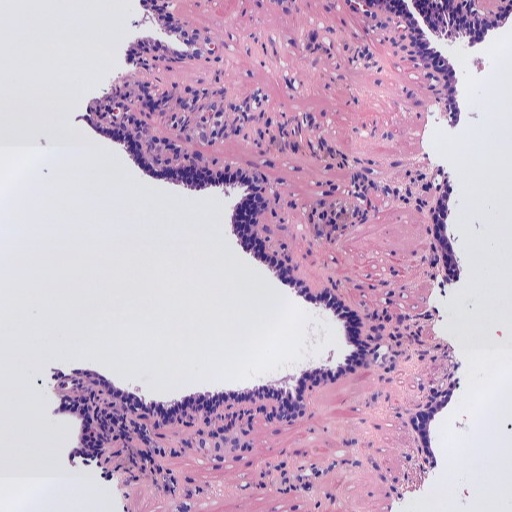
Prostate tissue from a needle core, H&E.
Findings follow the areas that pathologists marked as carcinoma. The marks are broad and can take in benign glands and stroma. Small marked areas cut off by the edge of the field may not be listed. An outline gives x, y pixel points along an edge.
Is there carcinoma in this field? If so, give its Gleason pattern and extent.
No carcinoma. Benign prostate.